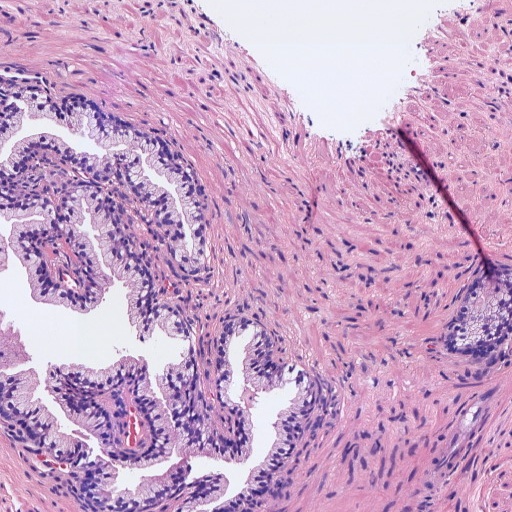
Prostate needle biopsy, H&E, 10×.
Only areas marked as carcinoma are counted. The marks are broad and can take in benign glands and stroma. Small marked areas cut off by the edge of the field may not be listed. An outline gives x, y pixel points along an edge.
No carcinoma. Benign prostate.